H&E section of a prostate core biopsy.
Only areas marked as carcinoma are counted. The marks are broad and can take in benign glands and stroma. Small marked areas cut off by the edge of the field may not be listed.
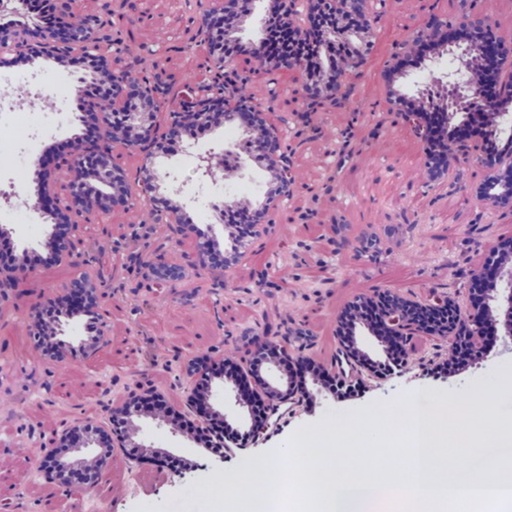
Benign prostatic tissue; no carcinoma.